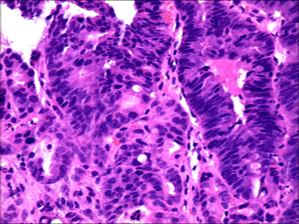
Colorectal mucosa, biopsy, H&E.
Diagnosis: colorectal adenocarcinoma.